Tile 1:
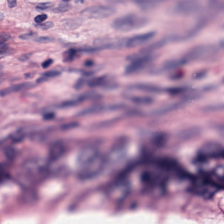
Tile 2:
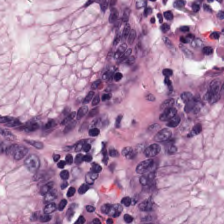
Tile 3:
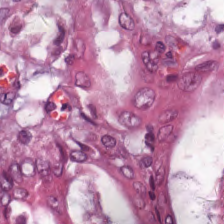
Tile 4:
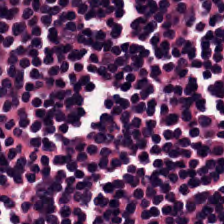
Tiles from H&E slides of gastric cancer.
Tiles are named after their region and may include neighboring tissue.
Tile 1: stroma.
Tile 2: normal gastric mucosa.
Tile 3: tumor epithelium.
Tile 4: lymphocyte aggregate.